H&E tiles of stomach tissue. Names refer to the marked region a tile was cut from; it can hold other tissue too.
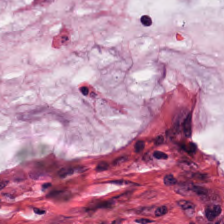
Tissue class: mucin.
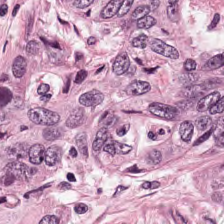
Tissue class: tumor epithelium.
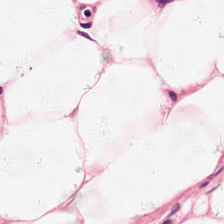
Tissue class: adipose tissue.
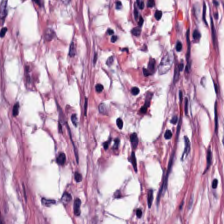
Tissue class: stroma.
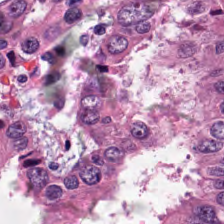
Tissue class: tumor epithelium.
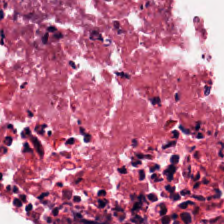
Tissue class: debris.
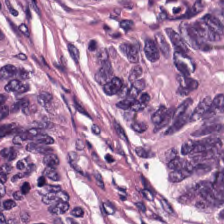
Tissue class: tumor epithelium.
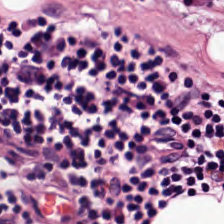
Tissue class: lymphocyte aggregate.